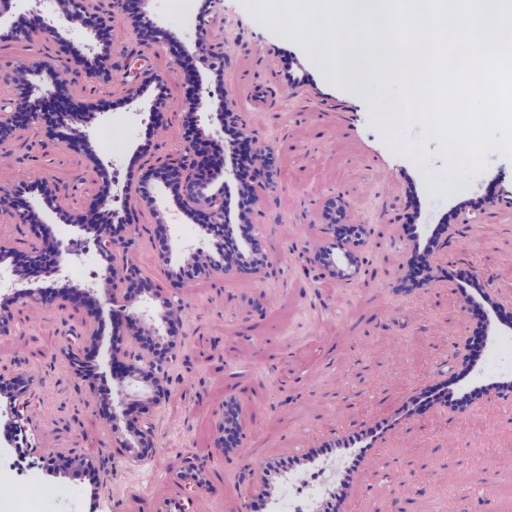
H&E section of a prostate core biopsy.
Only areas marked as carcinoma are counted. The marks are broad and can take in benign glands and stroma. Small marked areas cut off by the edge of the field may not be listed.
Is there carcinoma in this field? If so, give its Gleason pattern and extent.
No carcinoma. Benign prostate.